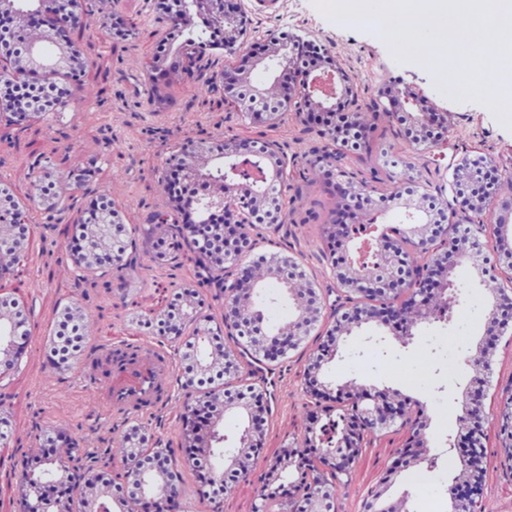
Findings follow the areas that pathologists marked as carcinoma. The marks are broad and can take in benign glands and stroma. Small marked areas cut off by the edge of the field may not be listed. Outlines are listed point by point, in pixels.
Prostate tissue from a needle core, H&E.
Adenocarcinoma, Gleason pattern 3 in about 65% of the tissue.
Pattern 3:
66,427 50,423 40,432 15,484 0,490 0,511 78,511 72,506 76,460 67,450
324,50 304,46 286,34 262,36 241,46 244,14 230,0 155,0 159,19 172,24 147,51 146,83 149,87 157,85 187,65 210,57 215,66 209,75 209,90 226,101 236,127 215,137 182,142 171,150 159,170 162,196 170,214 151,231 131,236 101,185 86,185 80,191 79,207 59,247 59,261 69,270 72,286 41,326 34,344 29,340 33,310 26,288 35,267 38,237 49,222 60,217 66,188 44,167 22,169 18,203 0,172 0,323 6,324 6,339 0,341 0,460 10,450 11,419 4,403 21,379 31,352 41,363 49,364 51,378 58,382 97,348 117,341 139,339 149,345 169,345 200,311 197,288 179,288 158,308 133,308 103,338 90,339 89,288 110,270 133,263 135,267 134,261 128,260 129,254 141,254 156,267 164,268 177,267 190,255 204,267 227,274 244,265 265,231 285,229 285,156 276,139 276,127 290,112 344,155 364,155 372,140 352,122 357,89 352,92
92,0 0,0 0,135 11,126 55,121 93,84 91,64 70,33
490,155 456,157 440,191 396,188 376,202 346,167 318,164 318,189 340,212 329,257 342,294 324,300 323,268 306,249 250,261 178,353 195,399 179,446 126,425 127,479 92,476 83,511 412,511 401,475 432,474 444,455 431,446 429,402 353,375 325,379 324,368 345,359 342,339 354,332 368,344 384,329 405,351 418,327 448,326 462,303 459,269 473,271 488,310 460,360 466,380 442,441 455,473 443,491 448,511 511,511 511,188 502,192